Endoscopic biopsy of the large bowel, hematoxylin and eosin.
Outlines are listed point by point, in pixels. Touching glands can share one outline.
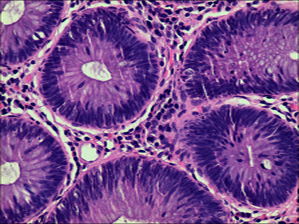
Impression: low-grade dysplasia (intraepithelial neoplasia).
Glands:
(62, 0) (0, 0) (0, 66) (23, 61) (42, 47) (60, 17)
(1, 116) (0, 223) (18, 223) (51, 200) (60, 189) (68, 164) (60, 145) (42, 124)
(123, 8) (80, 11) (43, 61) (40, 91) (75, 125) (111, 127) (137, 116) (153, 98) (156, 59) (127, 26)
(45, 222) (228, 223) (219, 202) (191, 173) (162, 160) (126, 156) (87, 170)
(180, 130) (188, 162) (218, 191) (239, 201) (283, 203) (298, 180) (298, 130) (275, 114) (223, 105)
(298, 11) (243, 7) (226, 21) (204, 27) (183, 56) (187, 93) (272, 97) (298, 91)